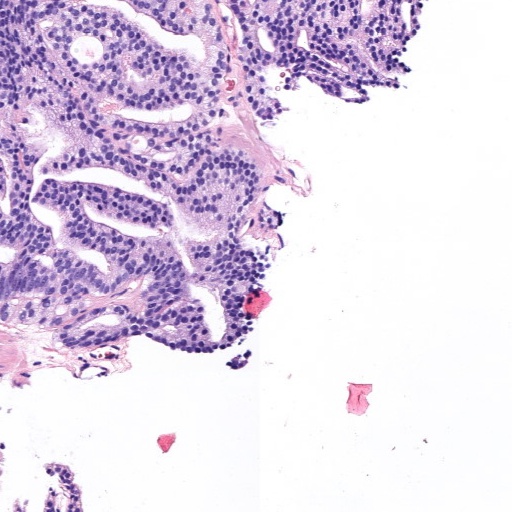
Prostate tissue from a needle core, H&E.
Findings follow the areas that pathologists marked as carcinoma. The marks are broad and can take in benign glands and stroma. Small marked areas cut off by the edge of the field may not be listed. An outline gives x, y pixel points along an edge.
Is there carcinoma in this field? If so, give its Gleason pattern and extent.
Yes: prostatic adenocarcinoma, Gleason pattern 4.
Pattern 4 in about 85% of the tissue.
There is a cribriform component.
Pattern 4:
0,321 56,329 74,351 243,339 273,261 254,237 262,180 221,133 231,105 280,66 378,85 403,66 420,0 0,0